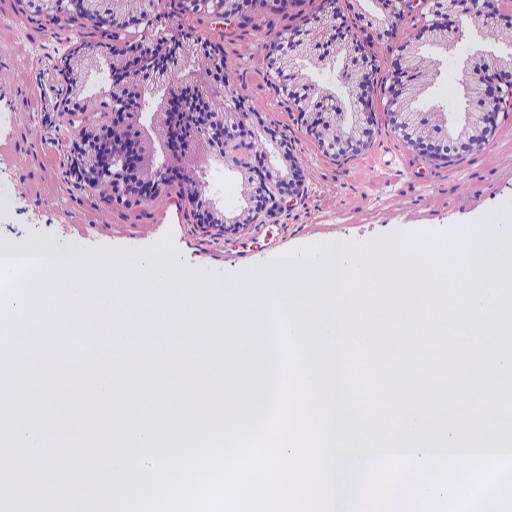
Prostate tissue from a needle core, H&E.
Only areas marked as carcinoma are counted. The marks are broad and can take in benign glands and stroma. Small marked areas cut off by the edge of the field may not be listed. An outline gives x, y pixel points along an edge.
Benign prostatic tissue; no carcinoma.